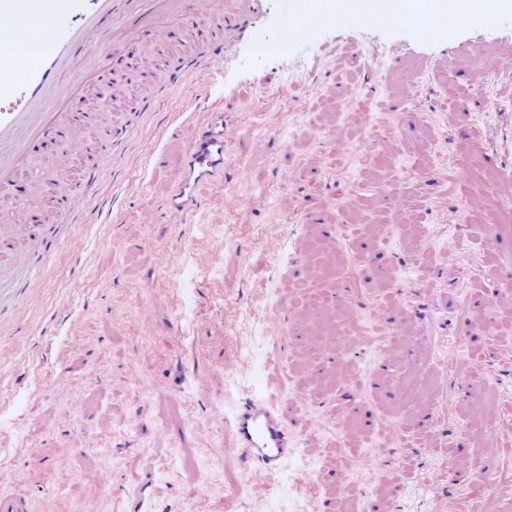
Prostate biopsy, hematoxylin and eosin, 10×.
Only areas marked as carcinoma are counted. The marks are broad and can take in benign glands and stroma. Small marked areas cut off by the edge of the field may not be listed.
Benign prostatic tissue; no carcinoma.